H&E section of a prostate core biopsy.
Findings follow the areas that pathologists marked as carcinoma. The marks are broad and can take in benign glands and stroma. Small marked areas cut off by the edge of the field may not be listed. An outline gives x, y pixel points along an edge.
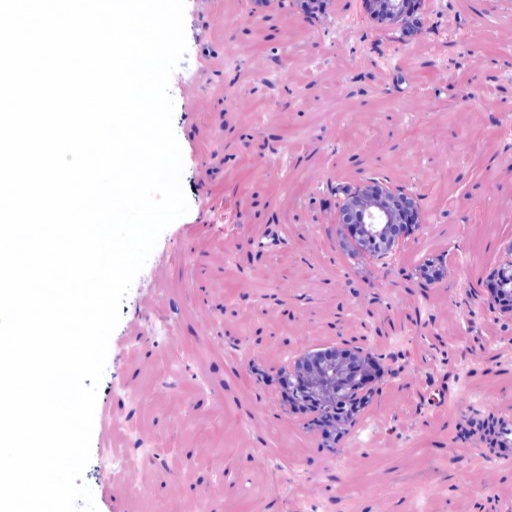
Adenocarcinoma of the prostate, Gleason pattern 4 in under 5% of the tissue.
Pattern 4:
(358, 7) (364, 18) (375, 22) (396, 23) (401, 37) (415, 39) (430, 27) (431, 3) (438, 0) (359, 0)